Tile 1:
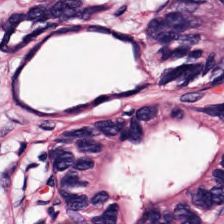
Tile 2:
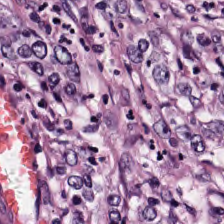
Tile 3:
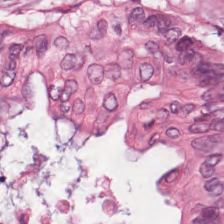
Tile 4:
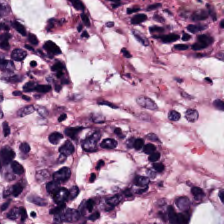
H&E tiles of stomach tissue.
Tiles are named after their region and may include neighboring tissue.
Tile 1: tumor epithelium.
Tile 2: tumor epithelium.
Tile 3: tumor epithelium.
Tile 4: tumor epithelium.